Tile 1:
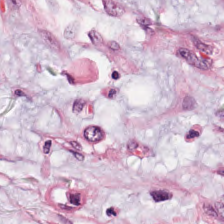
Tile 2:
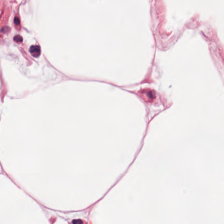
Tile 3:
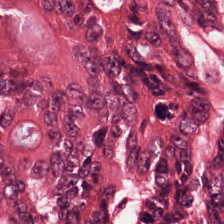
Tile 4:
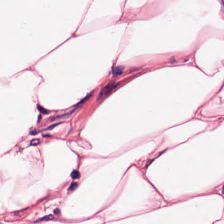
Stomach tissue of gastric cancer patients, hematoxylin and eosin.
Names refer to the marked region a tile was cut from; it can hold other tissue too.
Tile 1: mucus.
Tile 2: adipose tissue.
Tile 3: tumor epithelium.
Tile 4: adipose tissue.